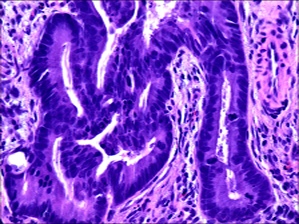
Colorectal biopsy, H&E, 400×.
Impression: adenocarcinoma.